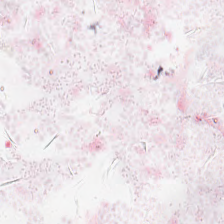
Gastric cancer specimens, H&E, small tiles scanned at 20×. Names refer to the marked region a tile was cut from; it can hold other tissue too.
Region of mucus.
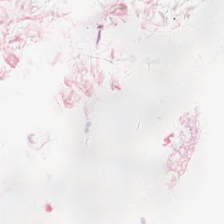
Region of mucus.
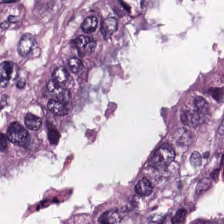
Region of tumor epithelium.
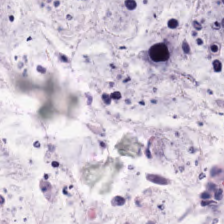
Region of debris.
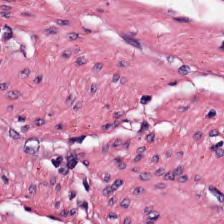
Region of muscle.
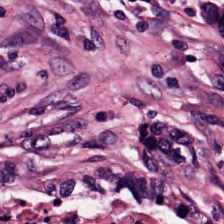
Region of stroma.